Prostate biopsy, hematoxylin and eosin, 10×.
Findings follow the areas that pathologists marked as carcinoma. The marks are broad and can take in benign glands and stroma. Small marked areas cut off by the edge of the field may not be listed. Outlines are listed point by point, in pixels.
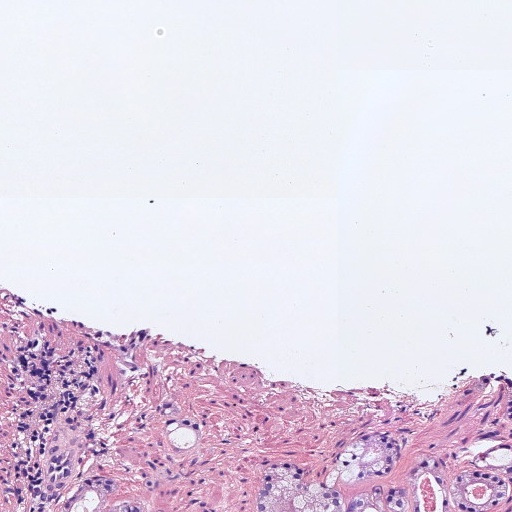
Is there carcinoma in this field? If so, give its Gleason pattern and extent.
Yes: adenocarcinoma, Gleason pattern 3.
Pattern 3 in about 20% of the tissue.
Pattern 3:
0,443 0,511 109,511 117,495 117,483 111,475 92,471 59,483 44,483 17,467
254,499 254,511 511,511 511,480 487,471 448,477 439,464 420,459 398,480 367,486 397,467 404,453 392,436 367,432 351,437 317,473 287,453 272,466